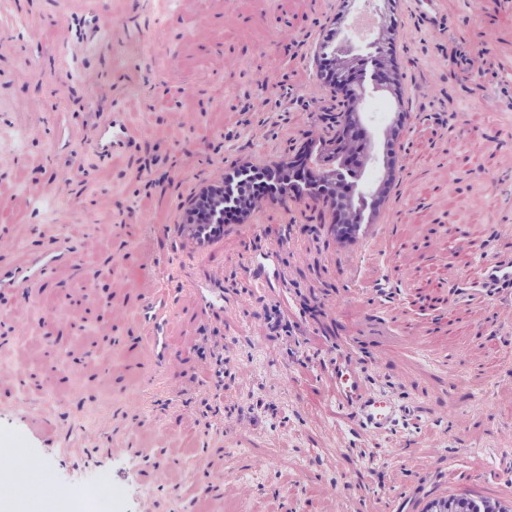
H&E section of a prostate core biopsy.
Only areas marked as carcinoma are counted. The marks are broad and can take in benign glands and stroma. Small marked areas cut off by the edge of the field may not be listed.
Prostatic adenocarcinoma, Gleason pattern 4 in under 5% of the tissue.